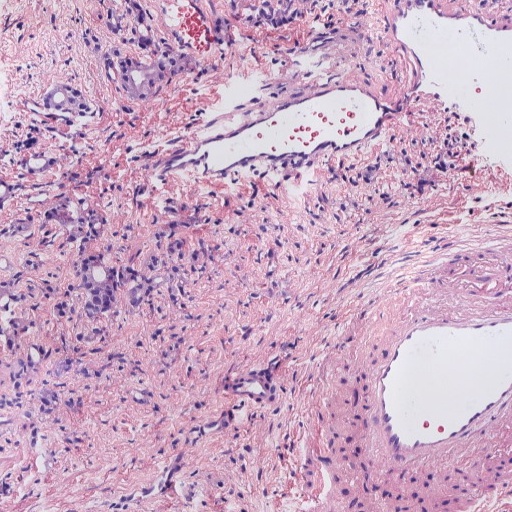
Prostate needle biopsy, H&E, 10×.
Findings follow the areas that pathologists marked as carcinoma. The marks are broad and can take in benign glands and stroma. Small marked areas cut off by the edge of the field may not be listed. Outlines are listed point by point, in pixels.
Adenocarcinoma, Gleason pattern 5 in about 55% of the tissue.
Pattern 5:
398,0 0,0 0,39 51,64 0,131 0,511 28,511 83,461 112,396 136,410 187,394 181,435 134,489 153,508 202,449 267,404 311,335 285,331 230,363 183,362 198,325 183,291 247,217 322,194 374,210 432,209 466,182 472,147 454,127 412,115 373,139 259,172 182,184 151,175 156,148 177,136 251,127 287,94 320,88 357,60 354,35